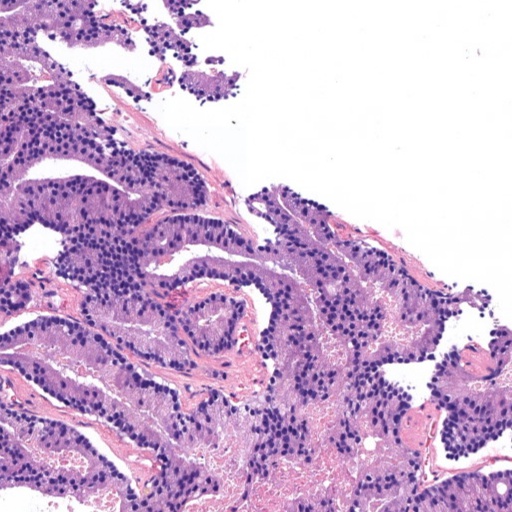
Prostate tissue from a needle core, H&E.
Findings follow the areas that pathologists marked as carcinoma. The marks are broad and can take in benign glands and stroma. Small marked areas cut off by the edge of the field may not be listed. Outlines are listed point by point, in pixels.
Adenocarcinoma, Gleason pattern 4 in about 65% of the tissue.
No cribriform glands.
Pattern 4:
511,467 452,477 440,412 376,386 444,355 439,298 292,186 261,189 272,257 229,209 76,234 54,270 80,298 0,334 0,493 45,511 511,511
0,63 87,36 96,24 91,0 0,0